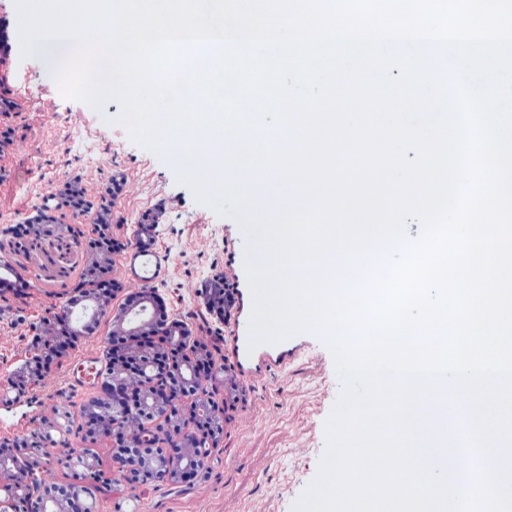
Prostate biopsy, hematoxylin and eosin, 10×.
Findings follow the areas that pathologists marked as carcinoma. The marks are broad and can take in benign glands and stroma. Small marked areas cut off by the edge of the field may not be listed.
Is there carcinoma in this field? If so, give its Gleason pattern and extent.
Yes: prostatic adenocarcinoma, Gleason pattern 4.
Pattern 4 in about 60% of the tissue.
Cribriform pattern: absent.